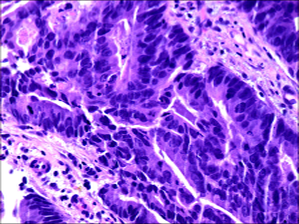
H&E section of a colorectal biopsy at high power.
The findings are those of colorectal adenocarcinoma.